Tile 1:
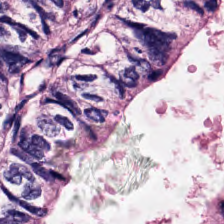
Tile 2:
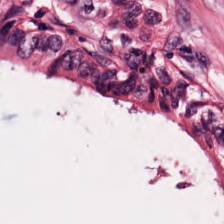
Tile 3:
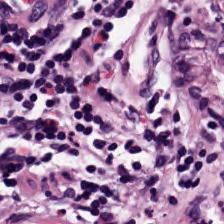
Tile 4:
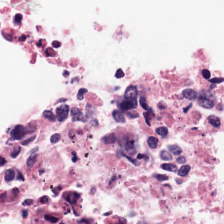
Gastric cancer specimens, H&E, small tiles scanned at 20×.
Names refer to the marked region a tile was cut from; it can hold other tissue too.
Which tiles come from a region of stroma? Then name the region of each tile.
None of them.
Tile 1: tumor epithelium.
Tile 2: tumor epithelium.
Tile 3: lymphocyte aggregate.
Tile 4: debris.